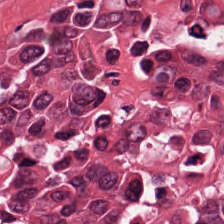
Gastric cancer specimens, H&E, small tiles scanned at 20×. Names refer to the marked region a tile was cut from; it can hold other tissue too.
Tissue class: tumor epithelium.
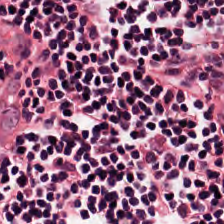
Tissue class: lymphocyte aggregate.
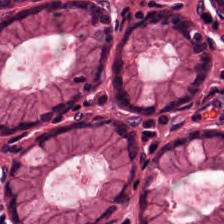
Tissue class: normal gastric mucosa.
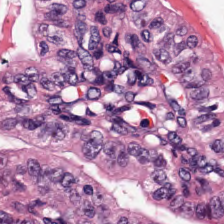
Tissue class: tumor epithelium.
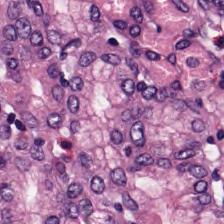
Tissue class: tumor epithelium.
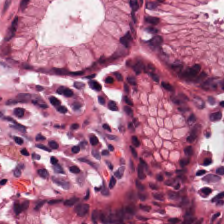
Tissue class: normal gastric mucosa.
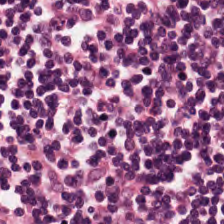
Tissue class: lymphocyte aggregate.
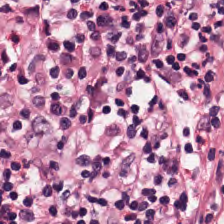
Tissue class: lymphocyte aggregate.